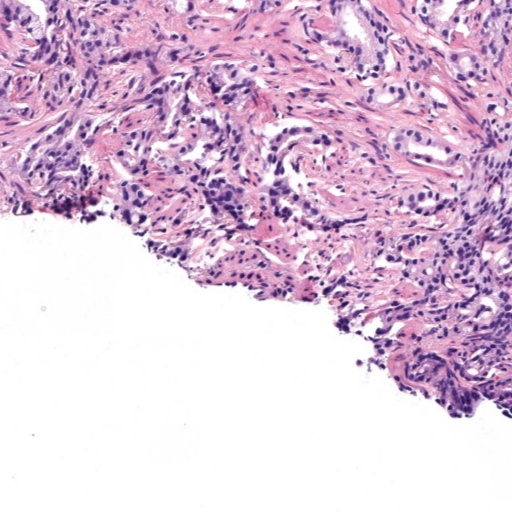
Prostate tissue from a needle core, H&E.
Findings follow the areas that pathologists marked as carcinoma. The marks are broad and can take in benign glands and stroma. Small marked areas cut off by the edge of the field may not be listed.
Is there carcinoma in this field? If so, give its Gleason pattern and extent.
Yes: adenocarcinoma, Gleason pattern 4.
Pattern 4 in about 5% of the tissue.
Cribriform pattern: absent.